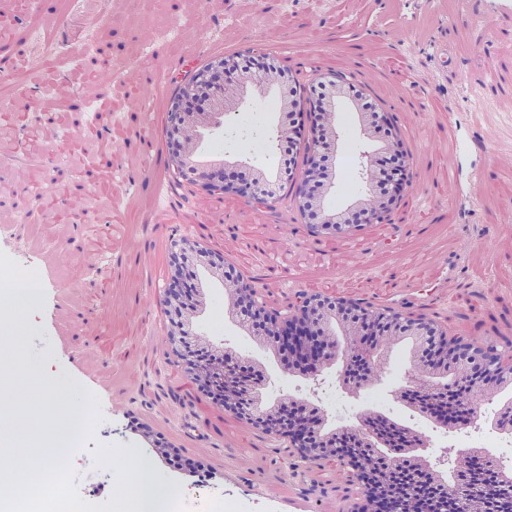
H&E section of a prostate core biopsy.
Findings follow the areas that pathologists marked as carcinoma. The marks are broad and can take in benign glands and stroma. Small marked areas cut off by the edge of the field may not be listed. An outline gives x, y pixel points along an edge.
Benign prostatic tissue; no carcinoma.